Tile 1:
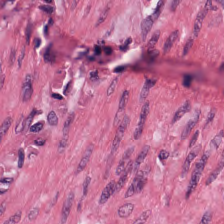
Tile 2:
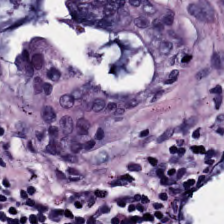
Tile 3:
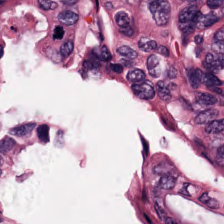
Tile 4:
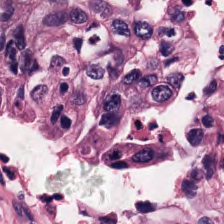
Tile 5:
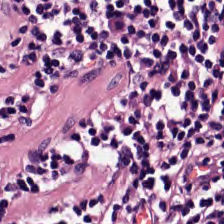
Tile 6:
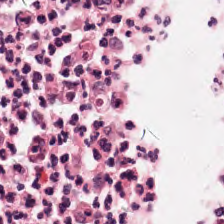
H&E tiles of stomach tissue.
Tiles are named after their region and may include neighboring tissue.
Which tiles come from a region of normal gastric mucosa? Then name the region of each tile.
None of them.
Tile 1: smooth muscle.
Tile 2: tumor epithelium.
Tile 3: tumor epithelium.
Tile 4: tumor epithelium.
Tile 5: lymphocyte aggregate.
Tile 6: debris.